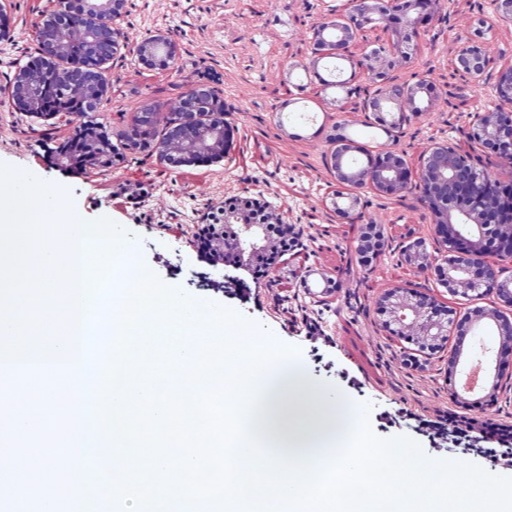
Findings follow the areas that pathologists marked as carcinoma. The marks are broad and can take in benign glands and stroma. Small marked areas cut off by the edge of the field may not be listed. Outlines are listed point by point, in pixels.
Prostate needle biopsy, H&E, 10×.
Adenocarcinoma of the prostate, Gleason pattern 3 in about 20% and pattern 4 in under 5% of the tissue.
Pattern 3:
(0, 46) (18, 39) (28, 21) (48, 11) (66, 19) (114, 18) (121, 14) (127, 0) (0, 0)
(306, 0) (310, 46) (275, 80) (267, 121) (287, 153) (328, 158) (352, 230) (371, 211) (399, 207) (414, 194) (418, 167) (412, 143) (444, 116) (450, 92) (446, 80) (431, 71) (415, 71) (399, 85) (369, 92) (358, 75) (363, 32) (341, 17) (347, 0)
(448, 255) (438, 259) (431, 271) (439, 292) (451, 304) (463, 308) (462, 325) (444, 366) (447, 400) (463, 412) (483, 410) (494, 405) (506, 387) (511, 370) (511, 319) (490, 301) (495, 270) (479, 261)
(511, 59) (501, 91) (479, 106) (464, 128) (475, 159) (496, 176) (511, 181)
Pattern 4:
(374, 297) (371, 314) (386, 334) (419, 356) (439, 356) (446, 350) (458, 316) (454, 309) (410, 288) (387, 289)